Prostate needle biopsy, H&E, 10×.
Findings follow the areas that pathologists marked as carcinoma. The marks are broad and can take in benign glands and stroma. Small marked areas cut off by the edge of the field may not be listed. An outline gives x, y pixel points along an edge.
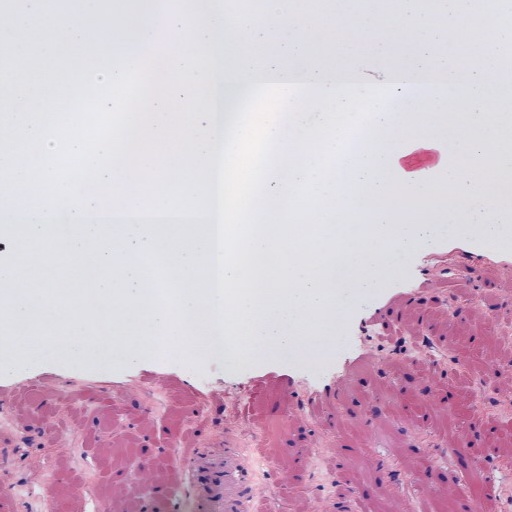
Benign prostatic tissue; no carcinoma.